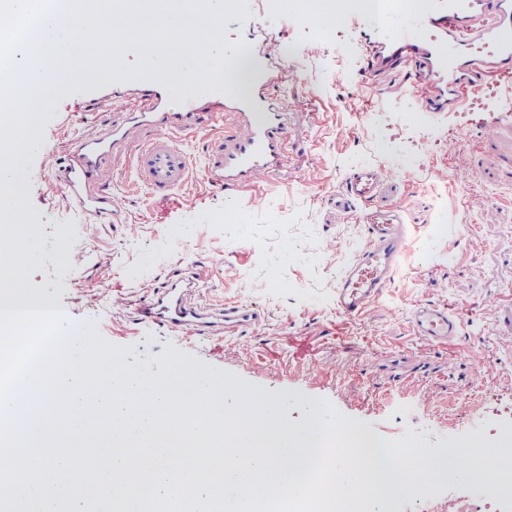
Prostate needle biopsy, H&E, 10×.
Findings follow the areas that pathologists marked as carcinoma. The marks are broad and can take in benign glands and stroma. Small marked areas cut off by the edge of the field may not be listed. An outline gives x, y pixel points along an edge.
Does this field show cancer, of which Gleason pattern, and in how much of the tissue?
Benign prostatic tissue; no carcinoma.